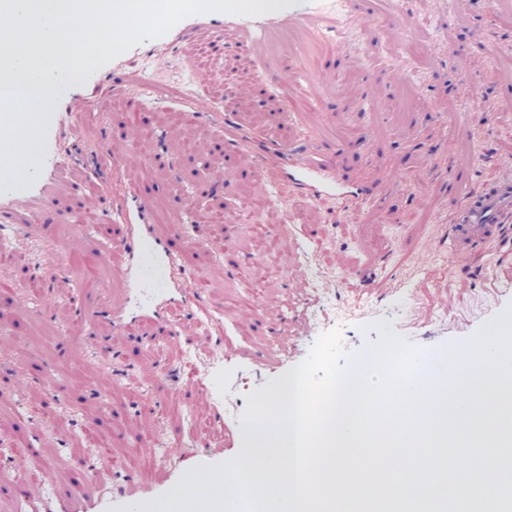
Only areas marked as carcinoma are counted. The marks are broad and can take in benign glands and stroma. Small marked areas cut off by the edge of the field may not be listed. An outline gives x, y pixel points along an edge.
Prostate needle biopsy, H&E, 10×.
Benign prostatic tissue; no carcinoma.